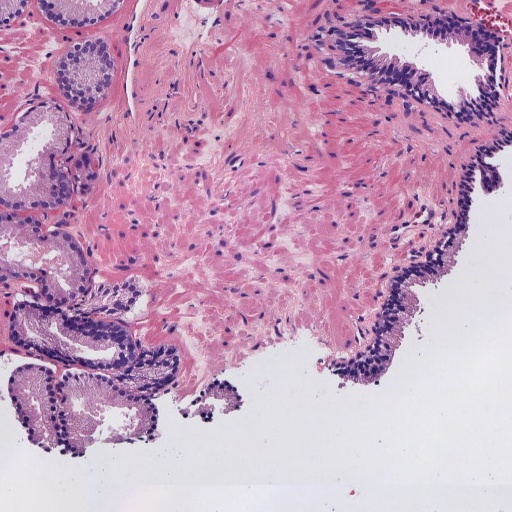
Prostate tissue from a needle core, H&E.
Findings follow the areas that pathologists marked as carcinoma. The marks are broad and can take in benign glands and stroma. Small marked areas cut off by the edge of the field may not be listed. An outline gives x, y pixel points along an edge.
Diagnosis: prostatic adenocarcinoma
Gleason pattern 3: about 25% of the tissue
Pattern 3:
0,0 0,32 36,17 64,48 55,85 0,130 0,273 34,290 12,298 4,323 19,350 48,365 13,368 12,408 44,451 82,454 96,442 147,439 152,400 179,379 185,362 175,345 143,342 124,321 142,305 139,283 99,279 75,229 102,175 102,152 87,123 107,107 115,76 101,30 123,0